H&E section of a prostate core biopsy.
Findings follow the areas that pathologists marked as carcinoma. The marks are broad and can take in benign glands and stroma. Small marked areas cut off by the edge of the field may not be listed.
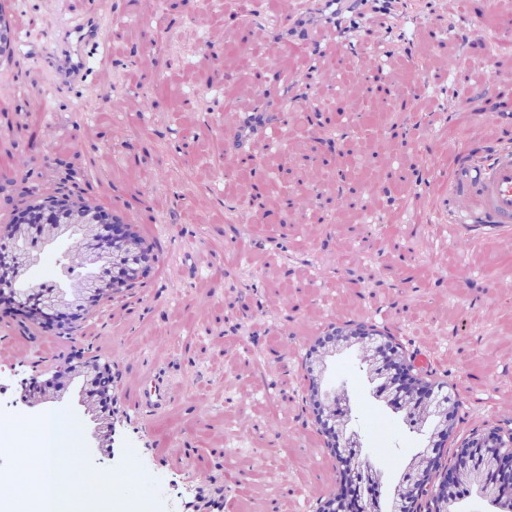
Benign prostatic tissue; no carcinoma.